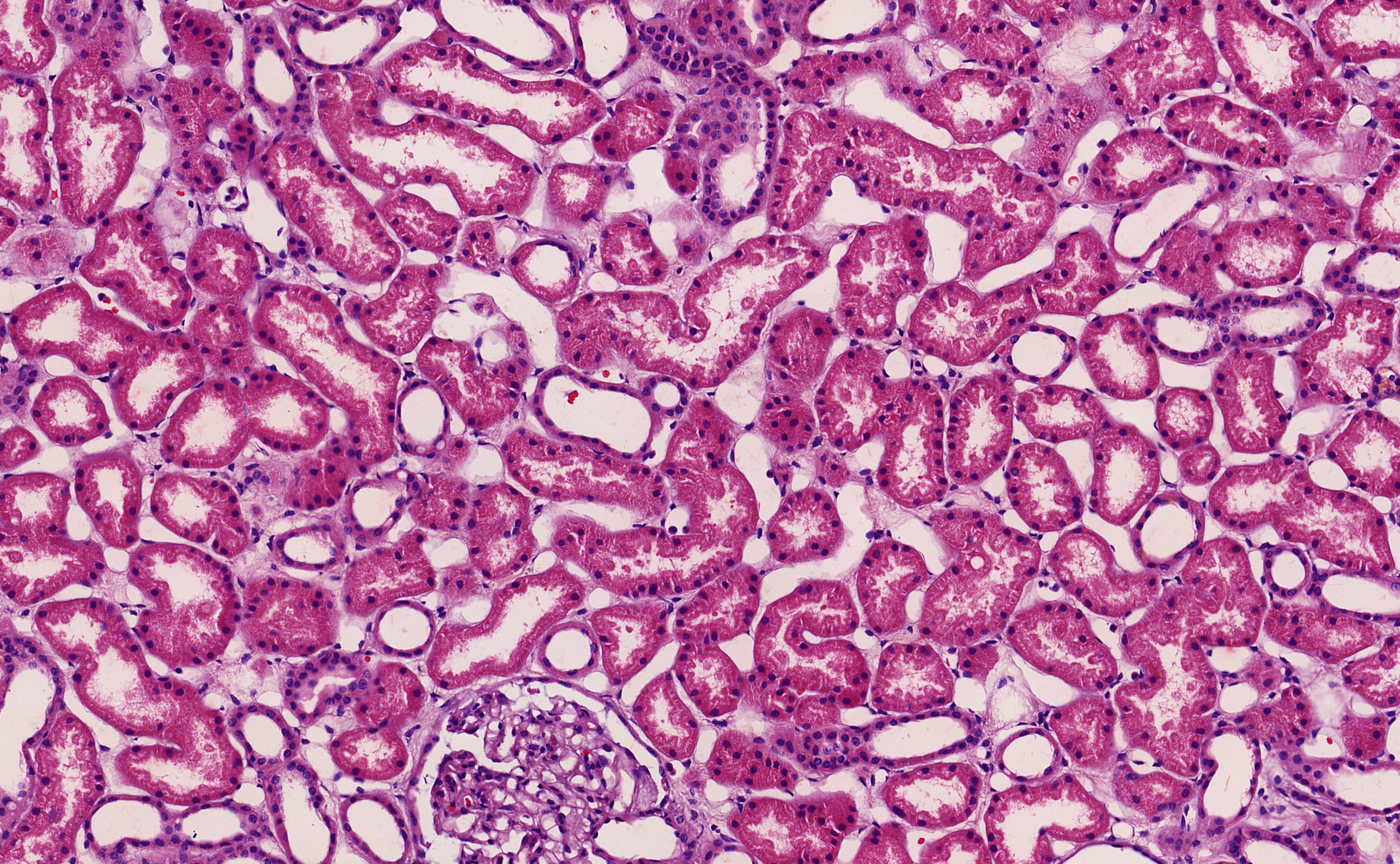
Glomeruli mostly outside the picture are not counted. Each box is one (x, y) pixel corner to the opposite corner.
Renal histology.
One non-sclerosed glomerulus.
Non-sclerosed:
- (400, 676) to (696, 863) (cut by the edge)